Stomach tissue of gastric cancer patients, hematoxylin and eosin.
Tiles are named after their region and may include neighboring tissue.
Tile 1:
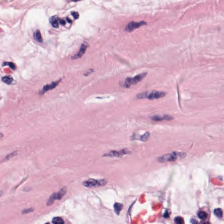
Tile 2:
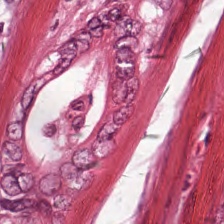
Tile 1: smooth muscle.
Tile 2: tumor epithelium.